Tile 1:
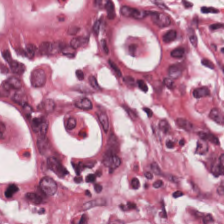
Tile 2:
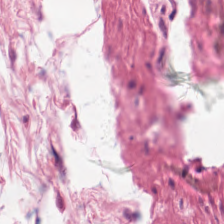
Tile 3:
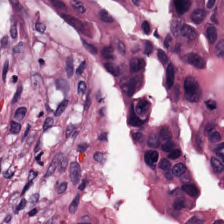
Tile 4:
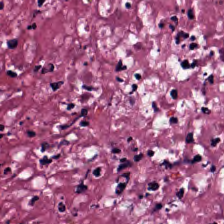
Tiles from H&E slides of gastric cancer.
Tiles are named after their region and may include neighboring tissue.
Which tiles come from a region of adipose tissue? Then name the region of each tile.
None of them.
Tile 1: tumor epithelium.
Tile 2: muscle.
Tile 3: tumor epithelium.
Tile 4: debris.